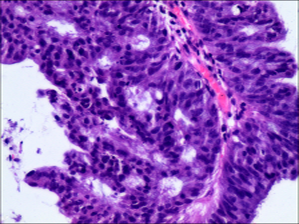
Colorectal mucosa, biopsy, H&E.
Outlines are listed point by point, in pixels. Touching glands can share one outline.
The findings are those of colorectal adenocarcinoma.
Tumor epithelium:
0,0 0,63 31,58 61,90 38,96 91,154 87,165 69,153 65,173 31,171 27,183 54,191 78,223 164,223 208,177 219,133 212,100 169,55 148,0
195,0 194,21 203,42 228,69 242,98 258,110 230,152 211,223 250,223 274,181 298,176 298,92 267,80 269,75 290,77 295,65 287,52 247,46 279,38 280,24 262,0